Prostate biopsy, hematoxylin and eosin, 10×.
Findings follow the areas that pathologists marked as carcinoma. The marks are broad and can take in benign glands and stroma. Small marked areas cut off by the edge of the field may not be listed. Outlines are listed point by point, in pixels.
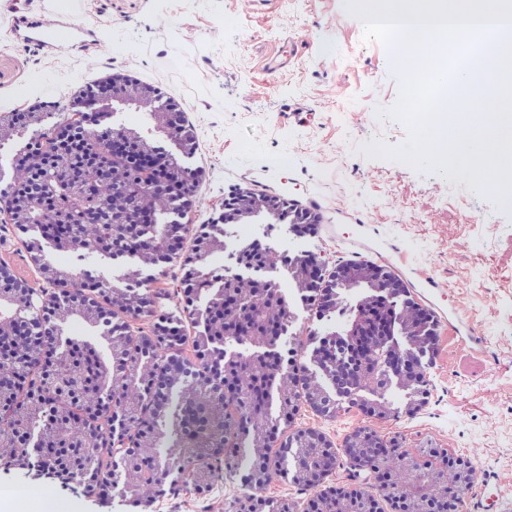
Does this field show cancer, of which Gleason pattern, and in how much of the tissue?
Yes: adenocarcinoma, Gleason pattern 4.
Pattern 4 in about 80% of the tissue.
Cribriform pattern: absent.
Pattern 4:
(0, 108) (0, 477) (127, 511) (511, 511) (436, 418) (448, 293) (307, 182) (223, 164) (228, 137) (146, 68)